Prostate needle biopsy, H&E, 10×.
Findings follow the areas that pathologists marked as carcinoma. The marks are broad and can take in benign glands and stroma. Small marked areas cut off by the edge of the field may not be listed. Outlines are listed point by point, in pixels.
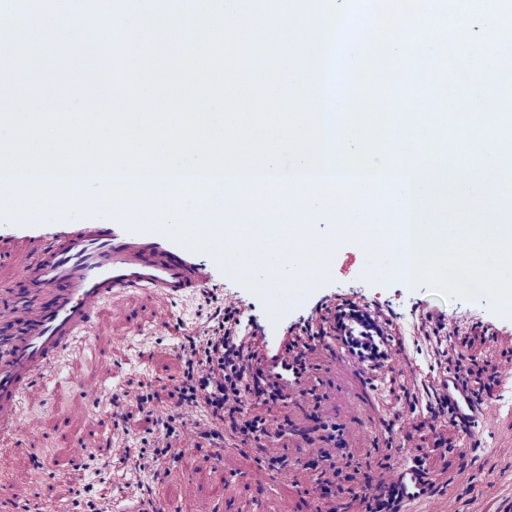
No carcinoma. Benign prostate.